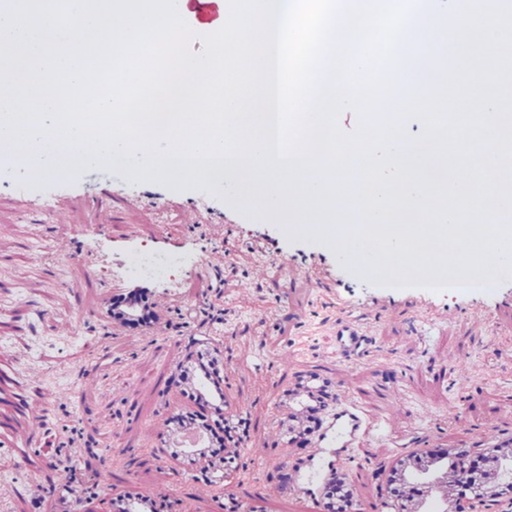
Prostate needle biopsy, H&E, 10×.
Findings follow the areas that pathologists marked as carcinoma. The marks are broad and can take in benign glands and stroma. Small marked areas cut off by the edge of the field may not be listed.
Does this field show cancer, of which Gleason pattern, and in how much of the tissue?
Yes: prostatic adenocarcinoma, Gleason pattern 4.
Pattern 4 in about 75% of the tissue.